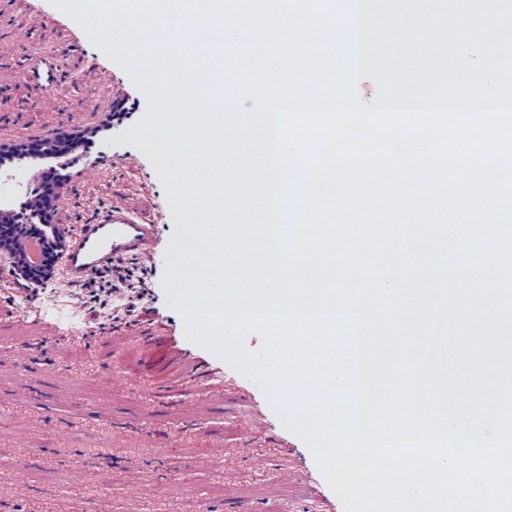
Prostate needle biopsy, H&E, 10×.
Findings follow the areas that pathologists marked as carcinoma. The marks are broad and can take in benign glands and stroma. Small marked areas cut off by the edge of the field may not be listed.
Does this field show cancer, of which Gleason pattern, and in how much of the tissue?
Benign prostatic tissue; no carcinoma.